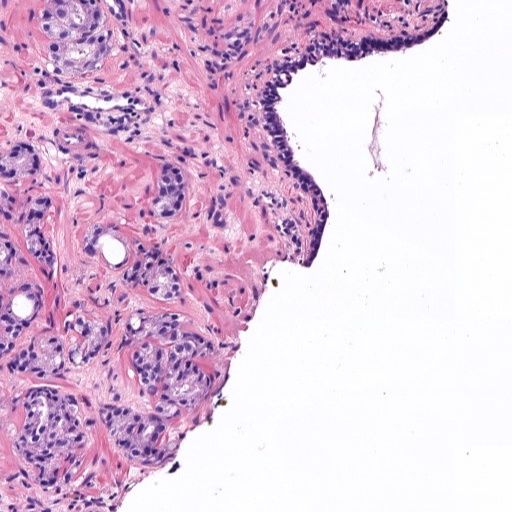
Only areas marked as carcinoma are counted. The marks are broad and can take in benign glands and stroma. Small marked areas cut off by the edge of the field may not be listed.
Prostate tissue from a needle core, H&E.
Adenocarcinoma, Gleason pattern 4 in about 25% and pattern 3 in under 5% of the tissue.